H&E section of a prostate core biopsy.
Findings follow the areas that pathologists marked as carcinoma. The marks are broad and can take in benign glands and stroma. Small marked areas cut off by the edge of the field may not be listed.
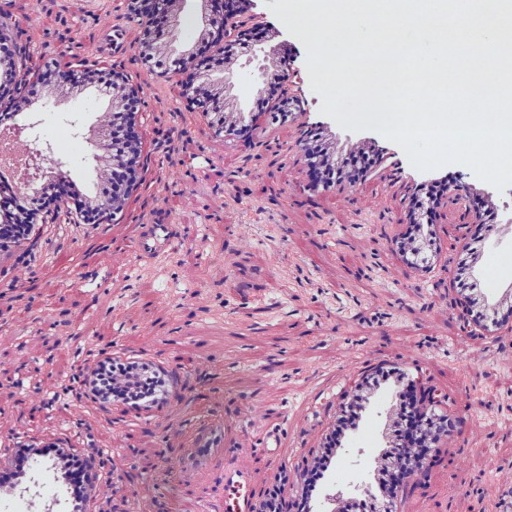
Benign prostatic tissue; no carcinoma.